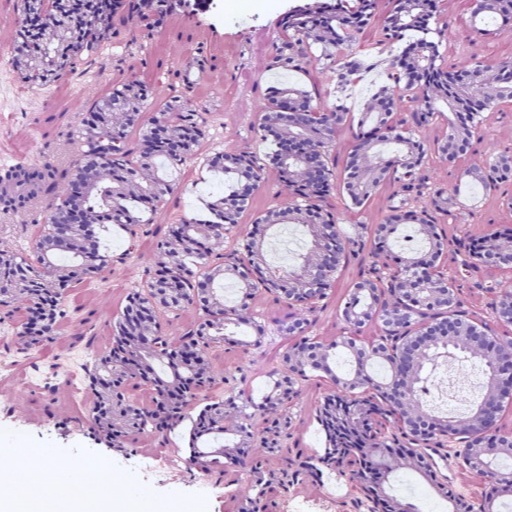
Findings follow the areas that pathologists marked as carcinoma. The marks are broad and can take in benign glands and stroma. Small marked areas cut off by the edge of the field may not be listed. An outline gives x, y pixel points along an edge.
H&E section of a prostate core biopsy.
Adenocarcinoma, Gleason pattern 4 in about 25% of the tissue.
Pattern 4:
131,70 74,103 65,163 26,236 38,305 15,331 5,329 35,298 34,276 0,241 0,337 14,330 19,359 64,383 77,424 118,448 155,441 197,398 208,349 195,319 199,274 239,232 266,175 259,154 217,145 209,96 187,88 160,96